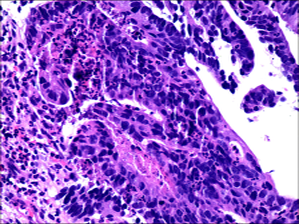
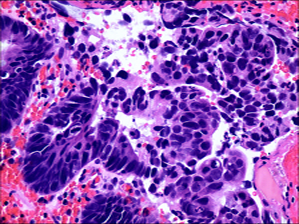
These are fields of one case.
Colorectal biopsy, H&E, 400×.
Impression: colorectal adenocarcinoma.